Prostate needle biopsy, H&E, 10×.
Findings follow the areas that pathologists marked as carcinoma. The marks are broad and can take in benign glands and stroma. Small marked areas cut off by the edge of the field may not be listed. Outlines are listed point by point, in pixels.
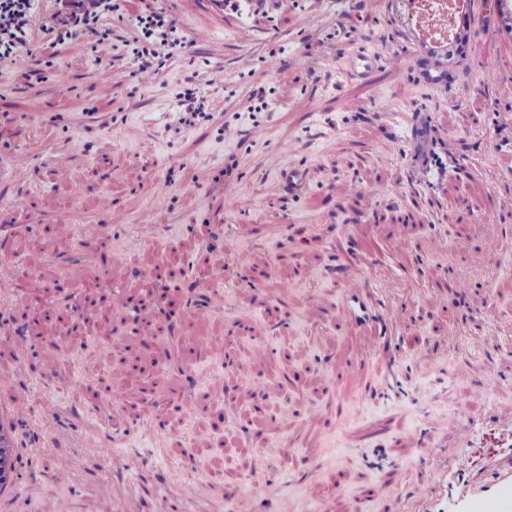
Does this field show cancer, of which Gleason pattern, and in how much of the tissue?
Yes: adenocarcinoma, Gleason pattern 4.
Pattern 4 in under 5% of the tissue.
No cribriform glands.
Pattern 4:
391,0 396,25 414,42 417,53 413,65 420,80 437,88 434,95 457,84 459,80 450,69 462,64 473,32 474,0
433,99 429,99 424,106 414,107 413,110 411,111 407,130 408,162 411,167 419,174 422,174 428,168 428,164 431,157 430,113